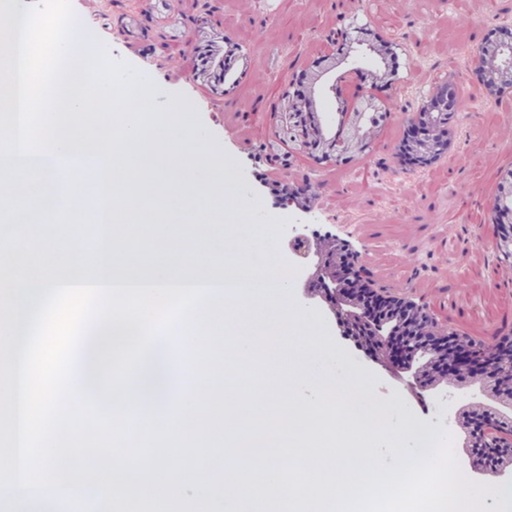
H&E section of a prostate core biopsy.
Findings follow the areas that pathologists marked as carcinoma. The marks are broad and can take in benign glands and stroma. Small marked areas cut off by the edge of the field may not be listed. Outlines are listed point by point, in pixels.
Prostatic adenocarcinoma, Gleason pattern 3 in about 30% of the tissue.
Pattern 3:
(143, 10) (143, 21) (157, 28) (163, 40) (169, 44) (178, 42) (187, 49) (192, 58) (187, 79) (195, 89) (205, 89) (216, 99) (229, 100) (244, 90) (249, 73) (256, 78) (258, 61) (252, 69) (251, 53) (242, 42) (220, 32) (206, 13) (187, 11) (174, 0) (153, 0)
(261, 160) (269, 172) (282, 176) (294, 168) (295, 156) (316, 168) (346, 172) (376, 152) (391, 114) (402, 123) (396, 148) (402, 177) (430, 177) (450, 158) (458, 135) (454, 107) (470, 83) (479, 79) (491, 92) (496, 113) (505, 115) (511, 32) (493, 27) (470, 63) (441, 62) (421, 82) (403, 90) (398, 88) (402, 54) (374, 13) (365, 8) (342, 13) (330, 28) (331, 49) (325, 60) (298, 73) (285, 69) (290, 84) (271, 108)